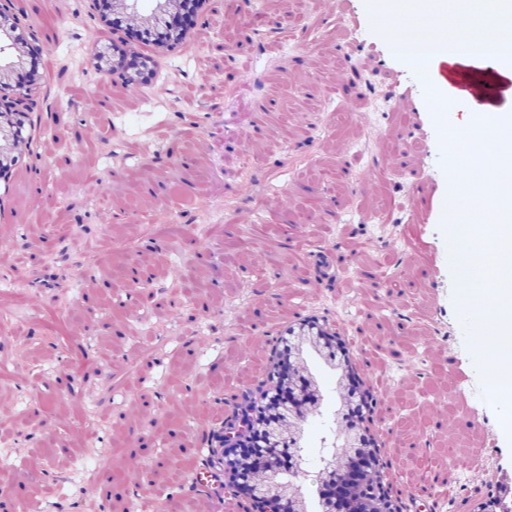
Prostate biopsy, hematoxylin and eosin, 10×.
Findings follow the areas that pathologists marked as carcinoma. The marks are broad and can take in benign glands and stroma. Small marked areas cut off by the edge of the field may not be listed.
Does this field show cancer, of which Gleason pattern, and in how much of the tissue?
No carcinoma. Benign prostate.